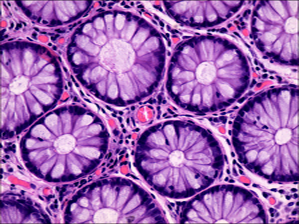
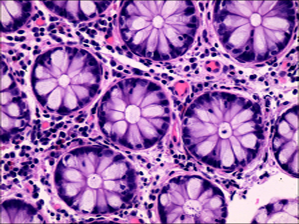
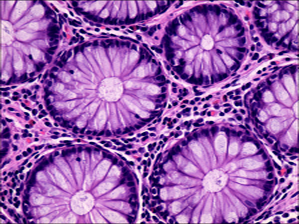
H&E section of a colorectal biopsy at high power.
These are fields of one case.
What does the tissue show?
Normal mucosa.